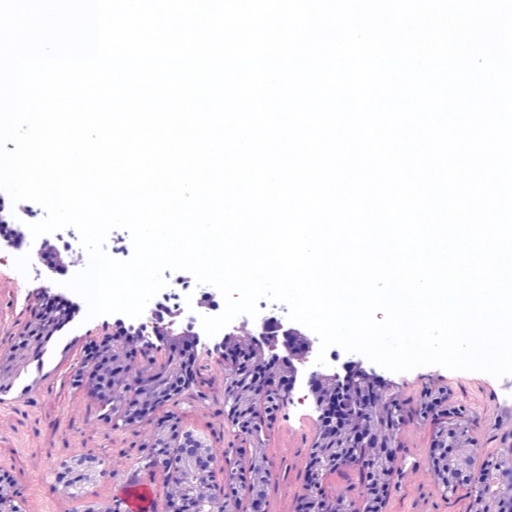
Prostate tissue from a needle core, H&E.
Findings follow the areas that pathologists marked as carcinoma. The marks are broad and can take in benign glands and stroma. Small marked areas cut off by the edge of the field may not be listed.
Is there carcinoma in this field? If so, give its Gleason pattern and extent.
Yes: adenocarcinoma, Gleason pattern 4.
Pattern 4 in under 5% of the tissue.